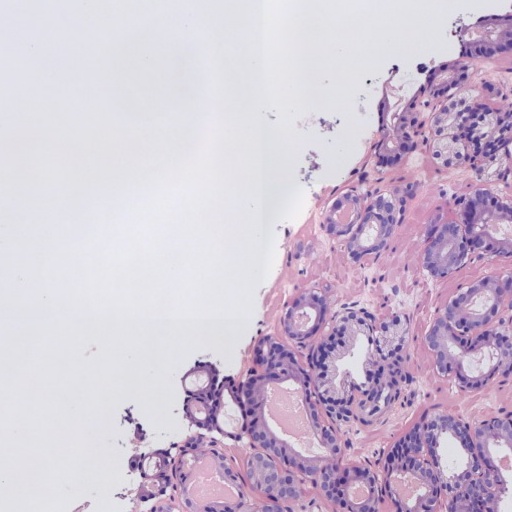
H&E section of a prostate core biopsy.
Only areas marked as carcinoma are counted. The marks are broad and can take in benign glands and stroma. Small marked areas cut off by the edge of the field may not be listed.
Diagnosis: adenocarcinoma
Gleason pattern 3: nearly all of the tissue